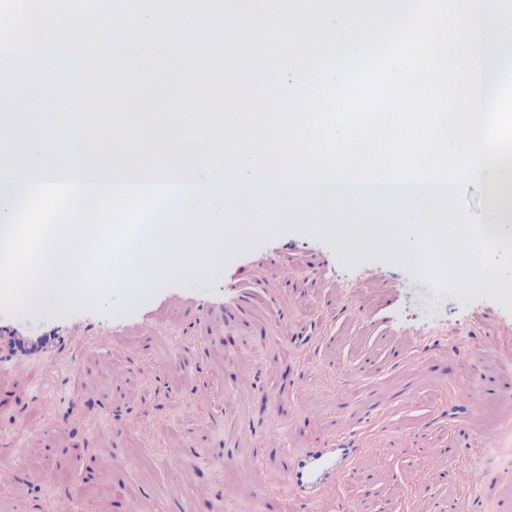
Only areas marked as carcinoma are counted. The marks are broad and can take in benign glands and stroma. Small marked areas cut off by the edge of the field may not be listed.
Prostate needle biopsy, H&E, 10×.
Benign prostatic tissue; no carcinoma.